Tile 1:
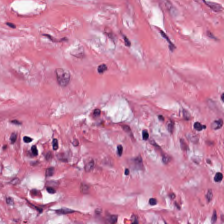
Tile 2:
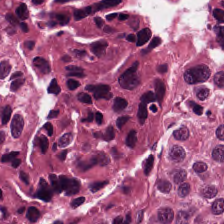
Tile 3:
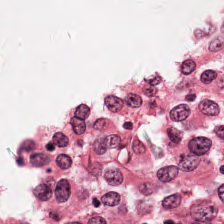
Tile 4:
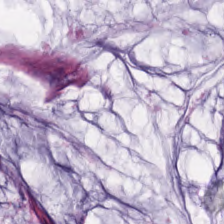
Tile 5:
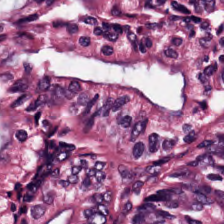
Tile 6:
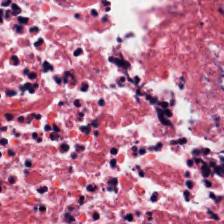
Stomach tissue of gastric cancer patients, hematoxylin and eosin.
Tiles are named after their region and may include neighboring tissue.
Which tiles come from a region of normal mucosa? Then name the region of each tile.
None of them.
Tile 1: stroma.
Tile 2: tumor epithelium.
Tile 3: tumor epithelium.
Tile 4: mucus.
Tile 5: tumor epithelium.
Tile 6: debris.